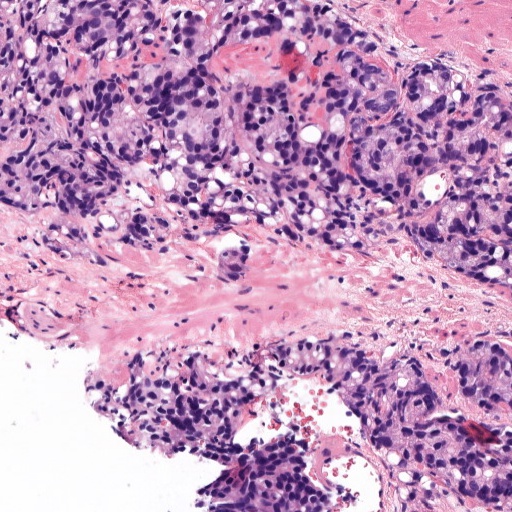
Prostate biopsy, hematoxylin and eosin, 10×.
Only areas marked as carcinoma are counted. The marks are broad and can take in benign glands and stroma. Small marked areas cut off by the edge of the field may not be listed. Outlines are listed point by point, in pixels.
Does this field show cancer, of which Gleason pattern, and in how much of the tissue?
Yes: adenocarcinoma, Gleason pattern 4.
Pattern 4 in about 45% of the tissue.
Cribriform pattern: absent.
Pattern 4:
0,0 0,149 14,152 0,197 35,202 58,179 91,217 124,173 154,161 154,193 202,227 348,248 511,299 511,106 474,96 455,68 391,68 362,25 349,42 311,0 206,0 204,12; excluding 341,45 332,50 332,59 339,66 322,68 316,82 301,90 284,79 261,87 234,85 217,77 211,69 213,56 230,42 252,40 277,31 296,31 303,36